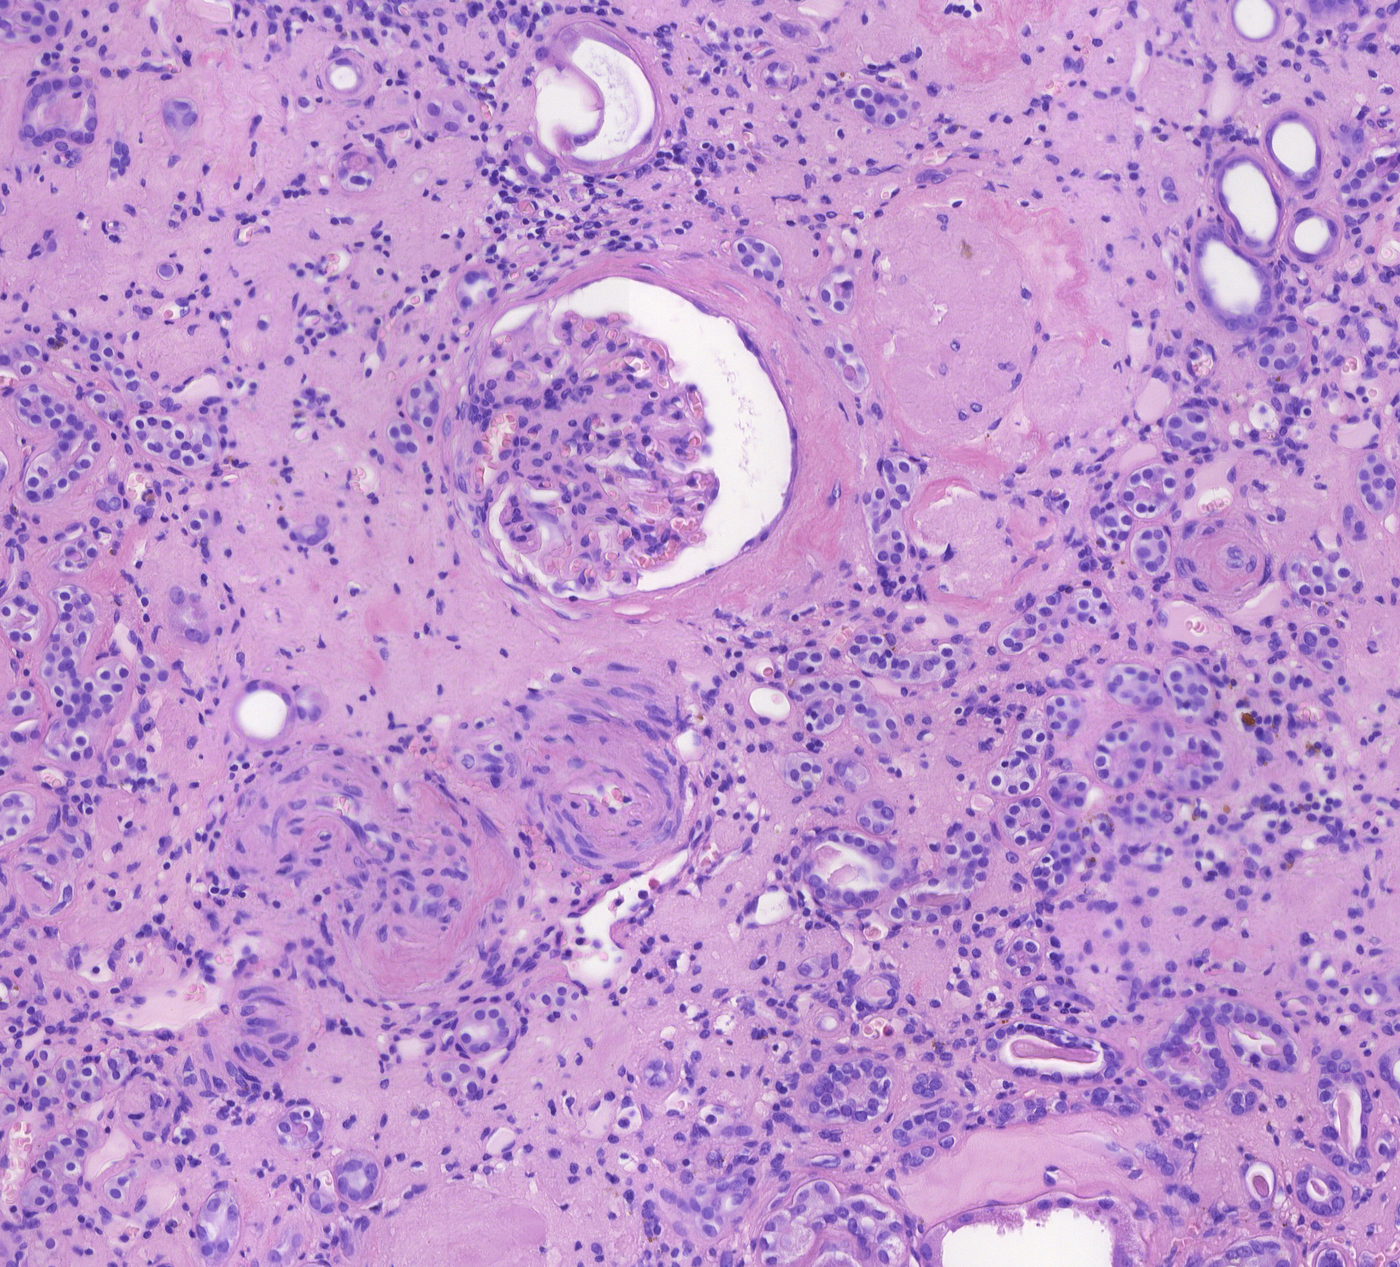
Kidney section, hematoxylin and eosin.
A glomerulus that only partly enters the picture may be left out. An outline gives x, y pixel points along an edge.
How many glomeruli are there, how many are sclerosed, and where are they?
2 glomeruli: 1 normal and 1 sclerosed.
Sclerosed:
- 990,131 886,203 850,254 850,376 878,424 928,456 1039,472 1097,462 1151,423 1178,374 1163,259 1143,205 1103,161
Normal:
- 514,277 429,413 445,506 494,584 581,614 661,608 750,560 809,490 805,398 765,318 690,263 597,254